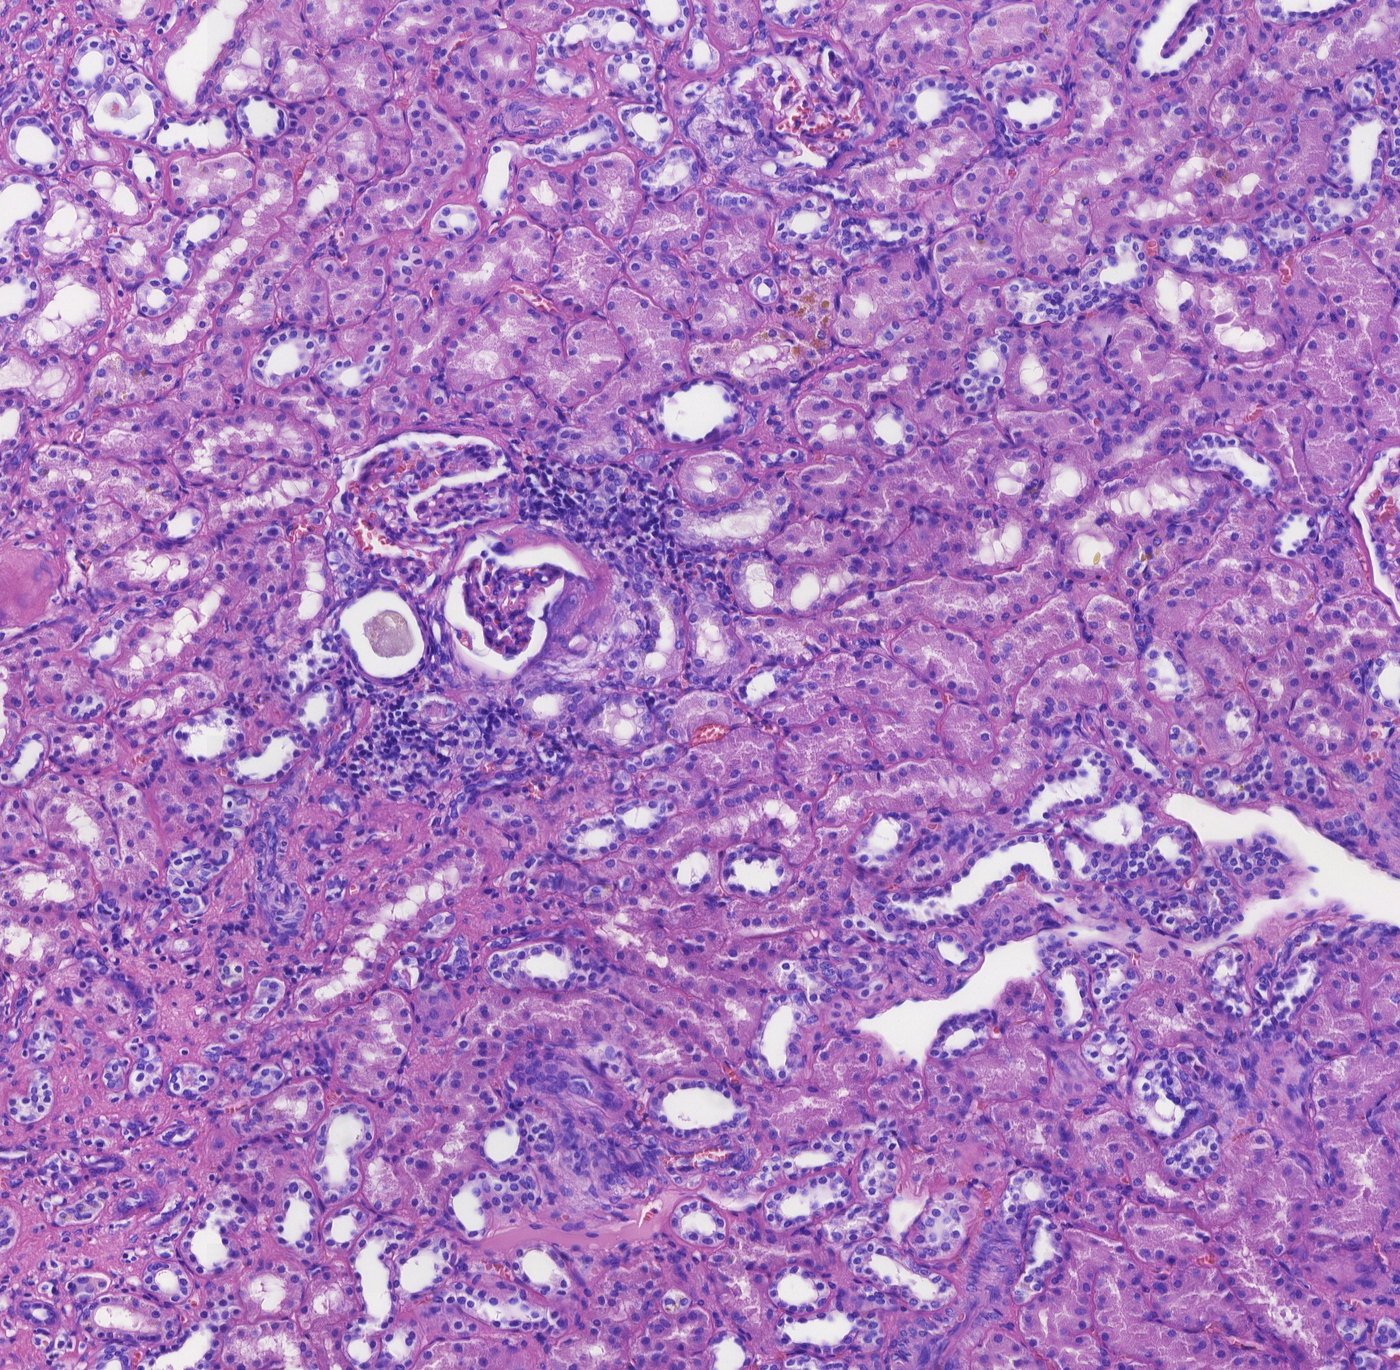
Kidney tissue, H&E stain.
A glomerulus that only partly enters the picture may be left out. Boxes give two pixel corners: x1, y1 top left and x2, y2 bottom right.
Normal glomerulus: x1=319 y1=427 x2=526 y2=562
Normal glomerulus: x1=424 y1=525 x2=612 y2=689
Normal glomerulus: x1=679 y1=40 x2=876 y2=194
Normal glomerulus: x1=1341 y1=437 x2=1399 y2=623 (cut by the edge)
4 glomeruli, none sclerosed.